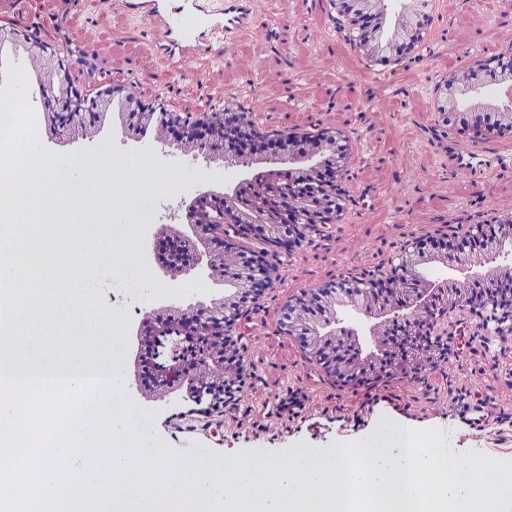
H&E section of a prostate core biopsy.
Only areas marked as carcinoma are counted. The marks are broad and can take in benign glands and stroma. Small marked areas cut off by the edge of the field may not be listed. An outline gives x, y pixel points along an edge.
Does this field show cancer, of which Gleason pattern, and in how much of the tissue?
Benign prostatic tissue; no carcinoma.